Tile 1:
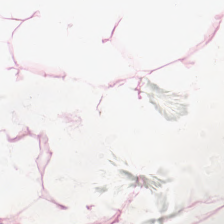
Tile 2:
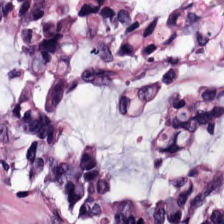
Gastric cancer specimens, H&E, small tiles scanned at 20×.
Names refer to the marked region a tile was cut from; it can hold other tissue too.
Tile 1: adipose tissue.
Tile 2: tumor epithelium.